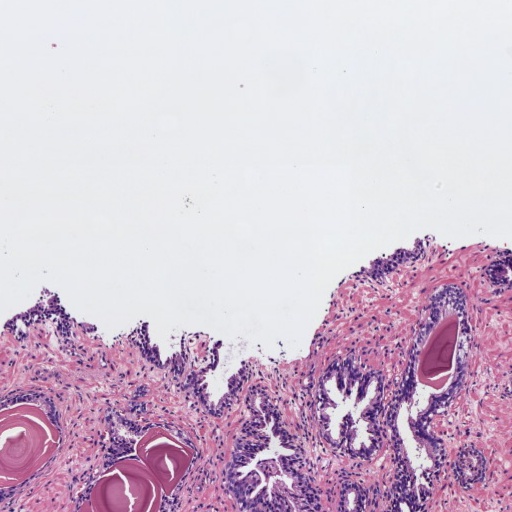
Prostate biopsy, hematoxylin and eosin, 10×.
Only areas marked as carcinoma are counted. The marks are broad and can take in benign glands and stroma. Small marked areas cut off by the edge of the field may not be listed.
No carcinoma. Benign prostate.